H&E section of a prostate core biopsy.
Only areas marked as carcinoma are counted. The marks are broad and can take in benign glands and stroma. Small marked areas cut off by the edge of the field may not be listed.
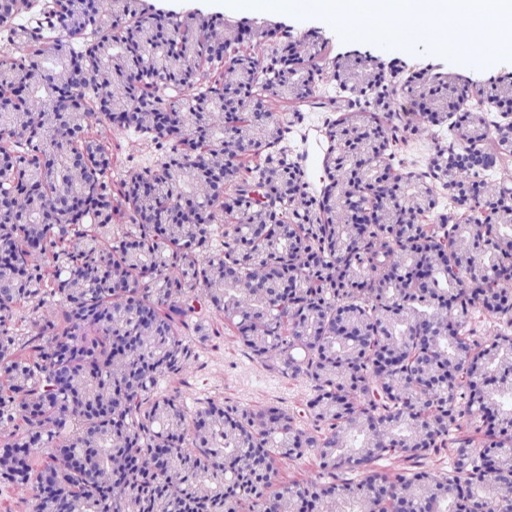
Diagnosis: adenocarcinoma of the prostate
Gleason pattern 4: about 85% of the tissue